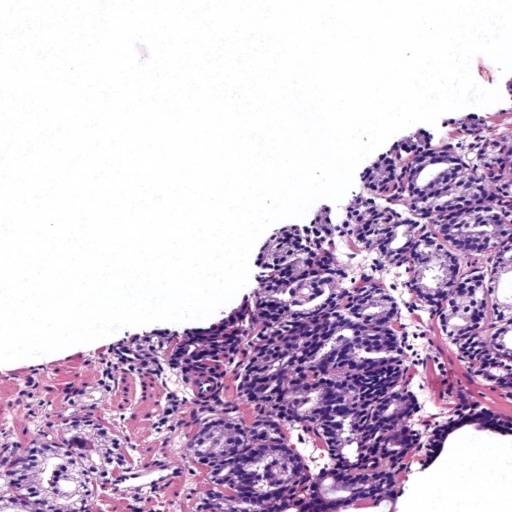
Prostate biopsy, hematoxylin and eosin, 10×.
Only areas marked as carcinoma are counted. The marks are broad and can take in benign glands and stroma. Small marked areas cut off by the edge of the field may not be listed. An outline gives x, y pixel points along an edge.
Prostatic adenocarcinoma, Gleason pattern 4 in about 65% of the tissue.
Pattern 4:
(111, 383) (96, 380) (63, 396) (59, 412) (1, 465) (0, 511) (85, 511) (96, 501) (98, 482) (135, 469) (117, 432) (90, 416) (111, 395)
(511, 74) (505, 105) (416, 150) (347, 231) (318, 237) (291, 226) (257, 256) (258, 269) (274, 271) (256, 295) (266, 319) (246, 343) (240, 393) (255, 413) (310, 425) (331, 463) (353, 472) (324, 468) (311, 478) (277, 422) (242, 426) (212, 416) (182, 443) (188, 463) (210, 469) (213, 486) (193, 511) (336, 511) (395, 488) (391, 471) (415, 444) (417, 405) (392, 283) (424, 301) (466, 383) (511, 386) (511, 299) (501, 297) (511, 276)